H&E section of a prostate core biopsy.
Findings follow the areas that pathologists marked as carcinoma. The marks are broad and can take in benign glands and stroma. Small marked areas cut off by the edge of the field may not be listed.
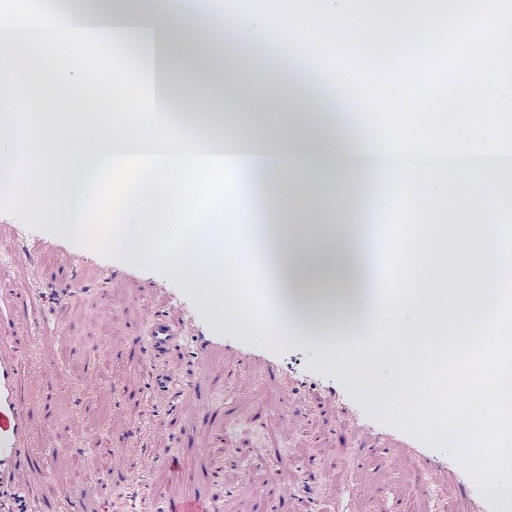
Benign prostatic tissue; no carcinoma.